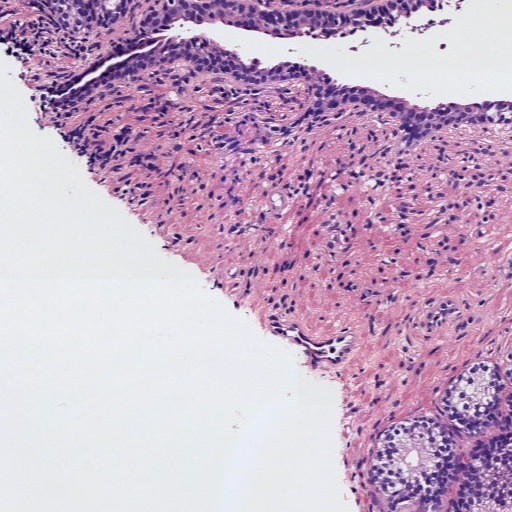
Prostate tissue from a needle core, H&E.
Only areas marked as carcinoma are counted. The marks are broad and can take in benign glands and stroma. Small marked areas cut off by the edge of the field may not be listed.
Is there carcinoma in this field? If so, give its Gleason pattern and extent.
Benign prostatic tissue; no carcinoma.